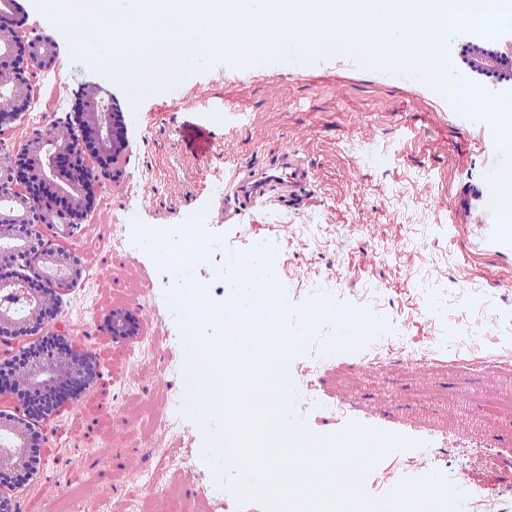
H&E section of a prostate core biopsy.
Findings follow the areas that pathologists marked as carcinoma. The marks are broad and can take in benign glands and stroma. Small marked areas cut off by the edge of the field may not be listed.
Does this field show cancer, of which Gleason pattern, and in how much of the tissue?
Yes: prostatic adenocarcinoma, Gleason pattern 3.
Pattern 3 in about 35% of the tissue.